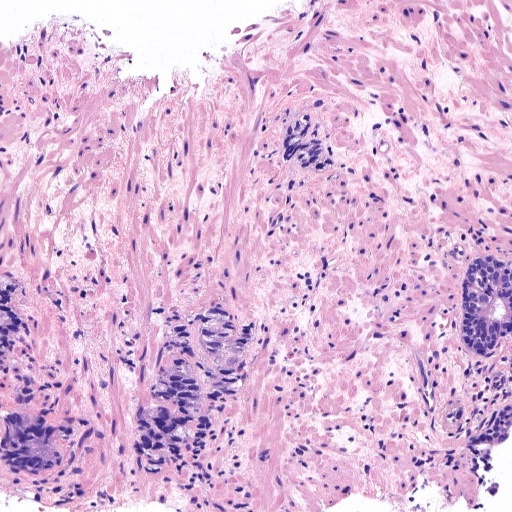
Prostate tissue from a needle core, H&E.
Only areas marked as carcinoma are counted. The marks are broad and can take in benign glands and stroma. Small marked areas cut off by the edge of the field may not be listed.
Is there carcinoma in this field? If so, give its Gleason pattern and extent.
Yes: prostatic adenocarcinoma, Gleason pattern 5.
Pattern 5 in about 5% of the tissue.